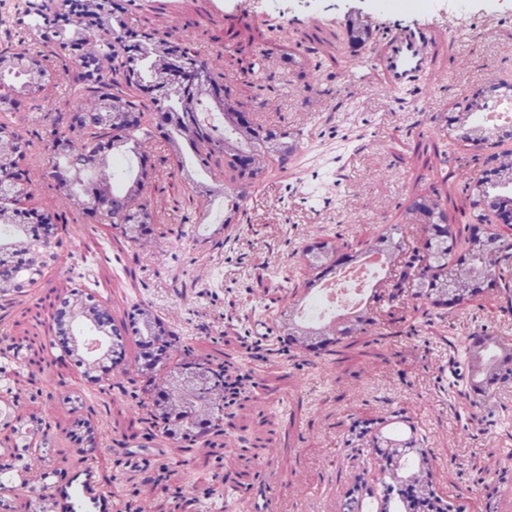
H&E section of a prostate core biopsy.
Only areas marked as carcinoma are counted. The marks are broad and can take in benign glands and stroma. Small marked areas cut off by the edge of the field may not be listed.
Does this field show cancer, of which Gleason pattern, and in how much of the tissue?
Yes: prostatic adenocarcinoma, Gleason pattern 4.
Pattern 4 in nearly all of the tissue.